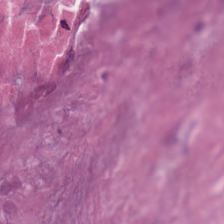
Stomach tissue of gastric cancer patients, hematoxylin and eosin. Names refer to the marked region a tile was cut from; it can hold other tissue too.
Tissue class: debris.
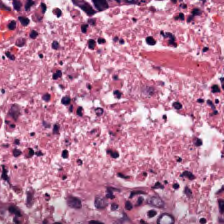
Tissue class: debris.
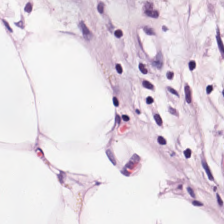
Tissue class: adipose tissue.
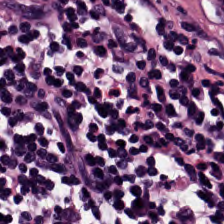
Tissue class: lymphocyte aggregate.